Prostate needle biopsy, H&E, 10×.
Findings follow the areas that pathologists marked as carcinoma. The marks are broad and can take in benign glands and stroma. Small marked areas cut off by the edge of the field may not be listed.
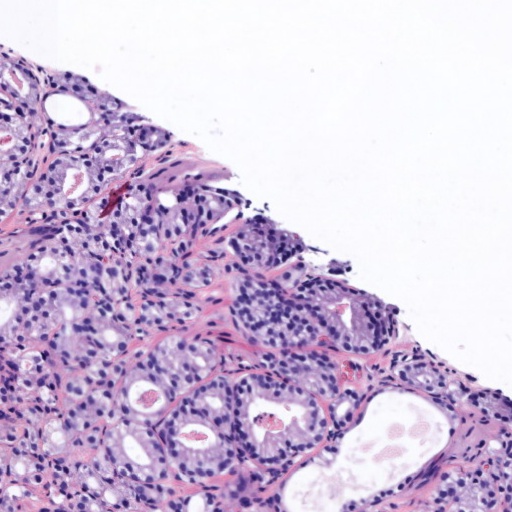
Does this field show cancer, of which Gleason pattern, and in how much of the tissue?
Yes: adenocarcinoma, Gleason pattern 4.
Pattern 4 in about 90% of the tissue.
No cribriform glands.